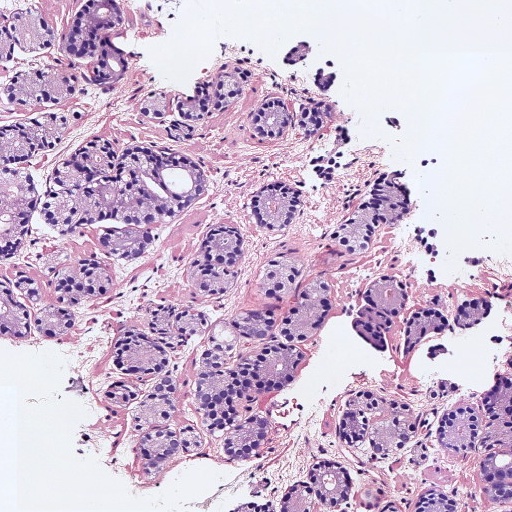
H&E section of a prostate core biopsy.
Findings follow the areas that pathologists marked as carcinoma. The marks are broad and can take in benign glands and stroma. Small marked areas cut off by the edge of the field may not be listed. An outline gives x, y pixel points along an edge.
Diagnosis: adenocarcinoma of the prostate
Gleason pattern 3: under 5% of the tissue
Pattern 3:
(480, 511) (448, 479) (409, 485) (375, 504) (370, 511)